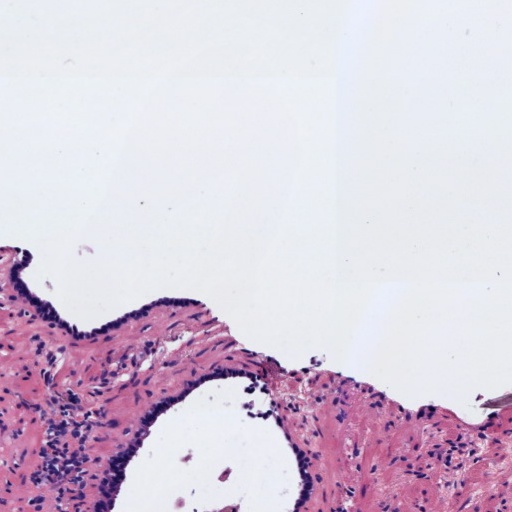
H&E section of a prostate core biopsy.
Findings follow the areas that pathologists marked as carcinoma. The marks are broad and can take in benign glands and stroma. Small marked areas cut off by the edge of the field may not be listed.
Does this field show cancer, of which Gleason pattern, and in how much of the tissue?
No carcinoma. Benign prostate.